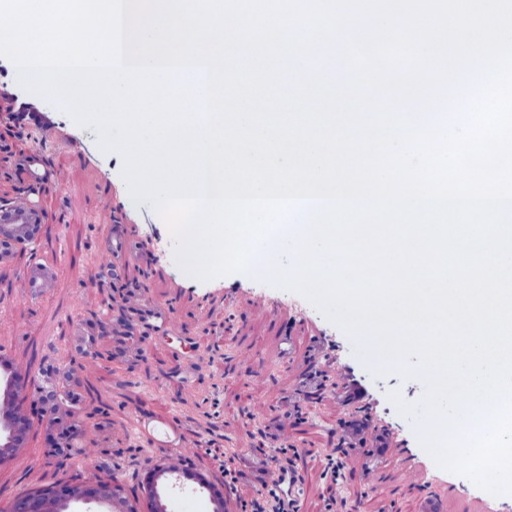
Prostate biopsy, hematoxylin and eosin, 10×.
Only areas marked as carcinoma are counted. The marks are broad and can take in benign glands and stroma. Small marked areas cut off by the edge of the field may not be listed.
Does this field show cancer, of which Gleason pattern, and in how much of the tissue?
Yes: prostatic adenocarcinoma, Gleason pattern 4.
Pattern 4 in about 65% of the tissue.
Cribriform pattern: absent.